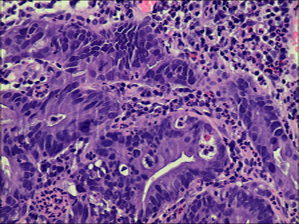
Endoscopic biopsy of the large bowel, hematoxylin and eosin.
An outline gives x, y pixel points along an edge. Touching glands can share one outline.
Impression: colorectal adenocarcinoma.
Tumor epithelium:
148,16 121,16 96,32 69,19 26,19 0,35 0,66 37,61 46,72 27,91 0,97 0,223 24,214 24,201 40,181 39,161 122,112 104,84 131,76 155,86 194,82 186,63 172,59 156,40
226,146 189,116 91,140 71,167 78,199 69,223 146,223 154,206 175,200 193,179 216,181 229,163
272,210 267,200 256,199 241,187 224,187 198,195 178,223 271,223
228,82 227,92 238,104 238,119 260,155 262,168 287,199 297,201 298,151 272,111 269,96 259,91 249,75